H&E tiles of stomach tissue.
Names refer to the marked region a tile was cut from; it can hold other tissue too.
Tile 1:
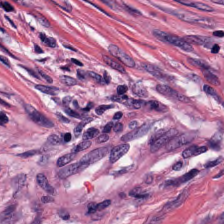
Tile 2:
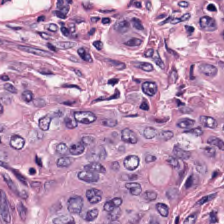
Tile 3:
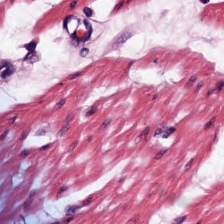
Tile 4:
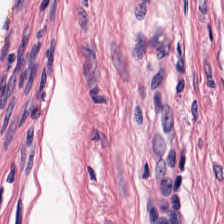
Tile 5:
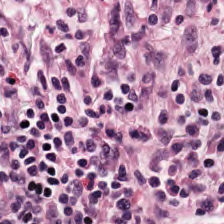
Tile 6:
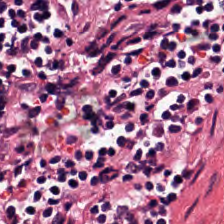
Tile 1: stroma.
Tile 2: tumor epithelium.
Tile 3: smooth muscle.
Tile 4: smooth muscle.
Tile 5: lymphocyte aggregate.
Tile 6: lymphocyte aggregate.